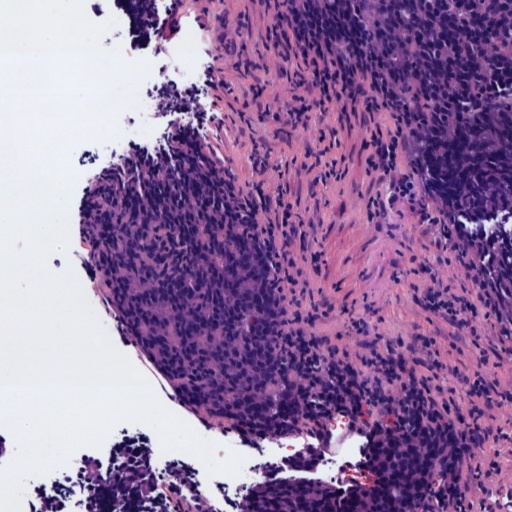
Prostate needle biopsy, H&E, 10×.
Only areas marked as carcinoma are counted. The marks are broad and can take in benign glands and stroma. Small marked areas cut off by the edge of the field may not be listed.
Prostatic adenocarcinoma, Gleason pattern 5 in about 5% of the tissue.